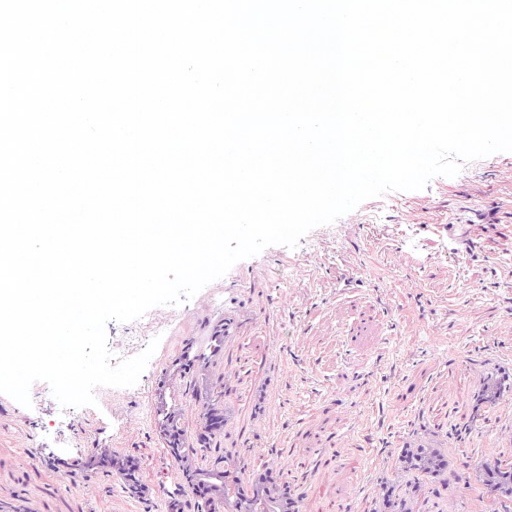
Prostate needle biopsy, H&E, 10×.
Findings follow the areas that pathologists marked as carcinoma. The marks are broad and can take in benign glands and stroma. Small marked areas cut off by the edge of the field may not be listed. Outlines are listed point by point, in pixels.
Prostatic adenocarcinoma, Gleason pattern 4 in about 25% of the tissue.
Pattern 4:
(156, 511) (309, 511) (309, 474) (302, 469) (282, 465) (261, 449) (240, 441) (221, 409) (215, 416) (214, 434) (210, 441) (180, 462) (161, 481)
(511, 311) (419, 413) (387, 430) (334, 511) (511, 511)